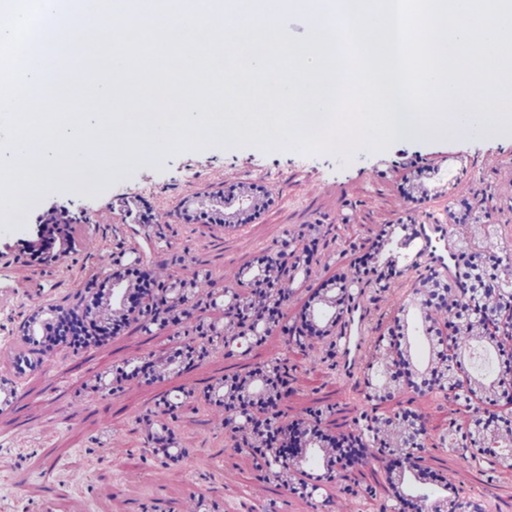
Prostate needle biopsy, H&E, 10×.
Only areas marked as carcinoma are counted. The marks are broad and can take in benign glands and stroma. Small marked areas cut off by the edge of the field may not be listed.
Diagnosis: adenocarcinoma of the prostate
Gleason pattern 4: about 70% of the tissue
Cribriform pattern: absent.